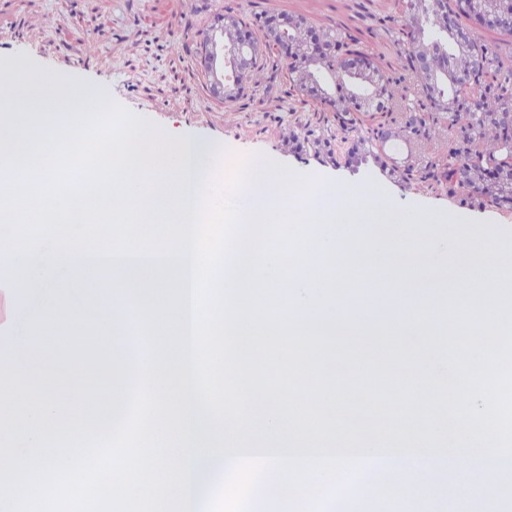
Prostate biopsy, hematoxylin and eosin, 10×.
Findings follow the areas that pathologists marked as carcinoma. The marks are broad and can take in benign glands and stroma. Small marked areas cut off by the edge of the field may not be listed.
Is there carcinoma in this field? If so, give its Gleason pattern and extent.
Yes: adenocarcinoma of the prostate, Gleason pattern 4.
Pattern 4 in about 70% of the tissue.